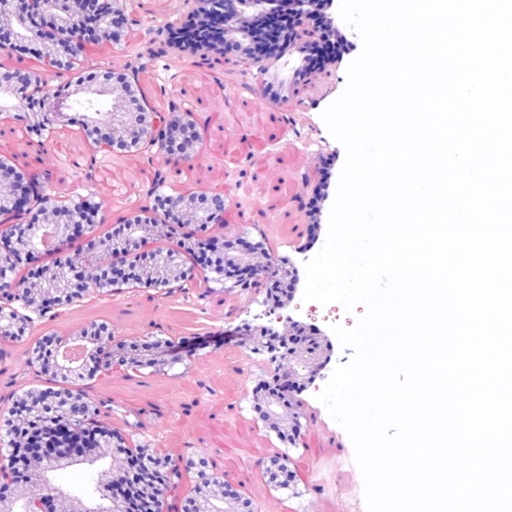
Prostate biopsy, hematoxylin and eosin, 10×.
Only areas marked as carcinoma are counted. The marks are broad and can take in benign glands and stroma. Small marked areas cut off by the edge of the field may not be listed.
Diagnosis: adenocarcinoma of the prostate
Gleason pattern 3: about 80% of the tissue